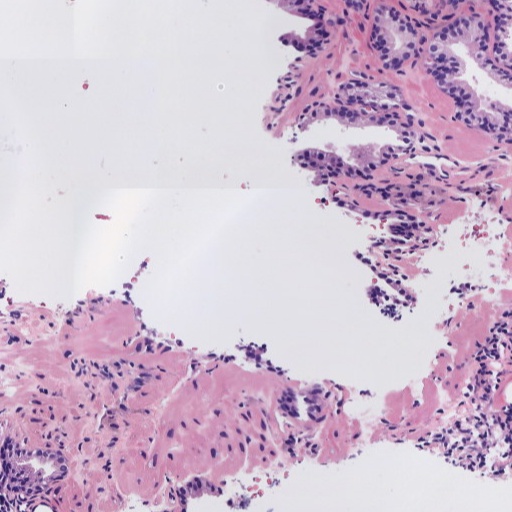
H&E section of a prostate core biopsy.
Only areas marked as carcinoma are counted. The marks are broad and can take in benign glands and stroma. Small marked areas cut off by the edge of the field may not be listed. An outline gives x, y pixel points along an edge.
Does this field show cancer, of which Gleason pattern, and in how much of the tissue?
Benign prostatic tissue; no carcinoma.